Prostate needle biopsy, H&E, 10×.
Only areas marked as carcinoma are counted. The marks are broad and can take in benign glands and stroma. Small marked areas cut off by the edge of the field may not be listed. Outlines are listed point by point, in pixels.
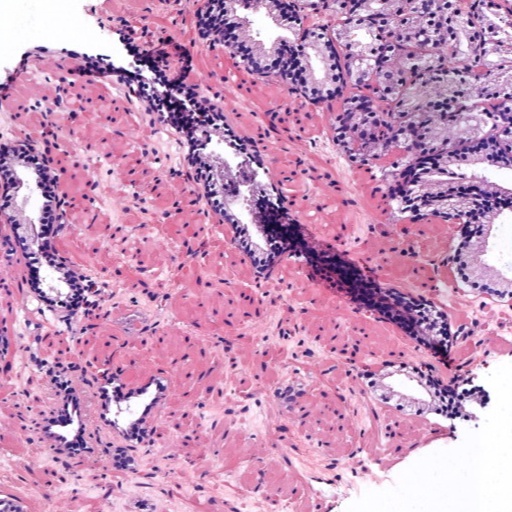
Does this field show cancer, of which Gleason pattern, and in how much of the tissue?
Yes: prostatic adenocarcinoma, Gleason pattern 4.
Pattern 4 in about 10% of the tissue.
No cribriform glands.
Pattern 4:
305,0 365,51 355,90 328,117 328,159 344,180 391,186 461,139 511,139 511,0